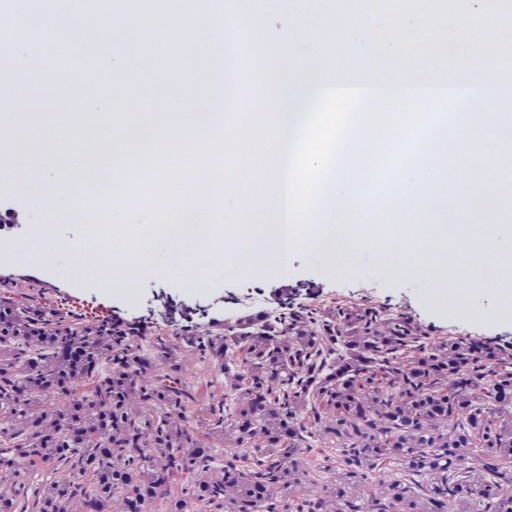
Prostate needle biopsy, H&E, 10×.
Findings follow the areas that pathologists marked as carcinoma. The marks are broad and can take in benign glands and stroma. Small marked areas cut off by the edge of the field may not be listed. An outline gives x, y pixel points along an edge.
Diagnosis: adenocarcinoma
Gleason pattern 5: about 80% of the tissue
Pattern 5:
0,312 0,511 511,511 511,357 303,330 144,348